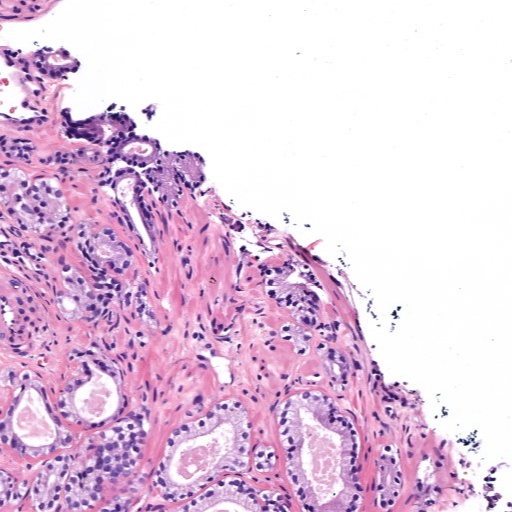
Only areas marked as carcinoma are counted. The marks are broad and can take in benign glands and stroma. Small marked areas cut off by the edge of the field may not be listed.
Prostate needle biopsy, H&E, 10×.
Prostatic adenocarcinoma, Gleason pattern 3 in about 25% of the tissue.